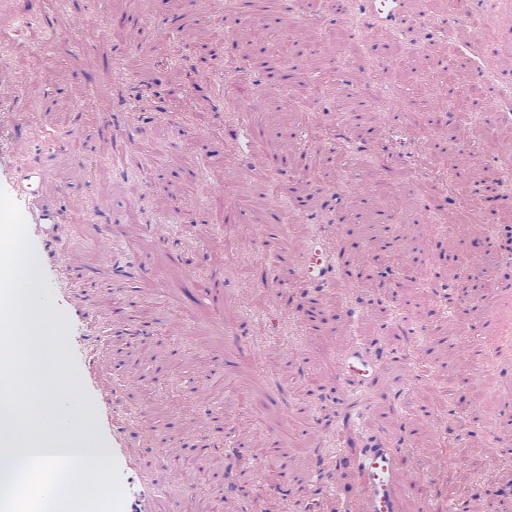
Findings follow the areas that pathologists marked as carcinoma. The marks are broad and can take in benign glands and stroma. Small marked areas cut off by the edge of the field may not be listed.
H&E section of a prostate core biopsy.
Benign prostatic tissue; no carcinoma.